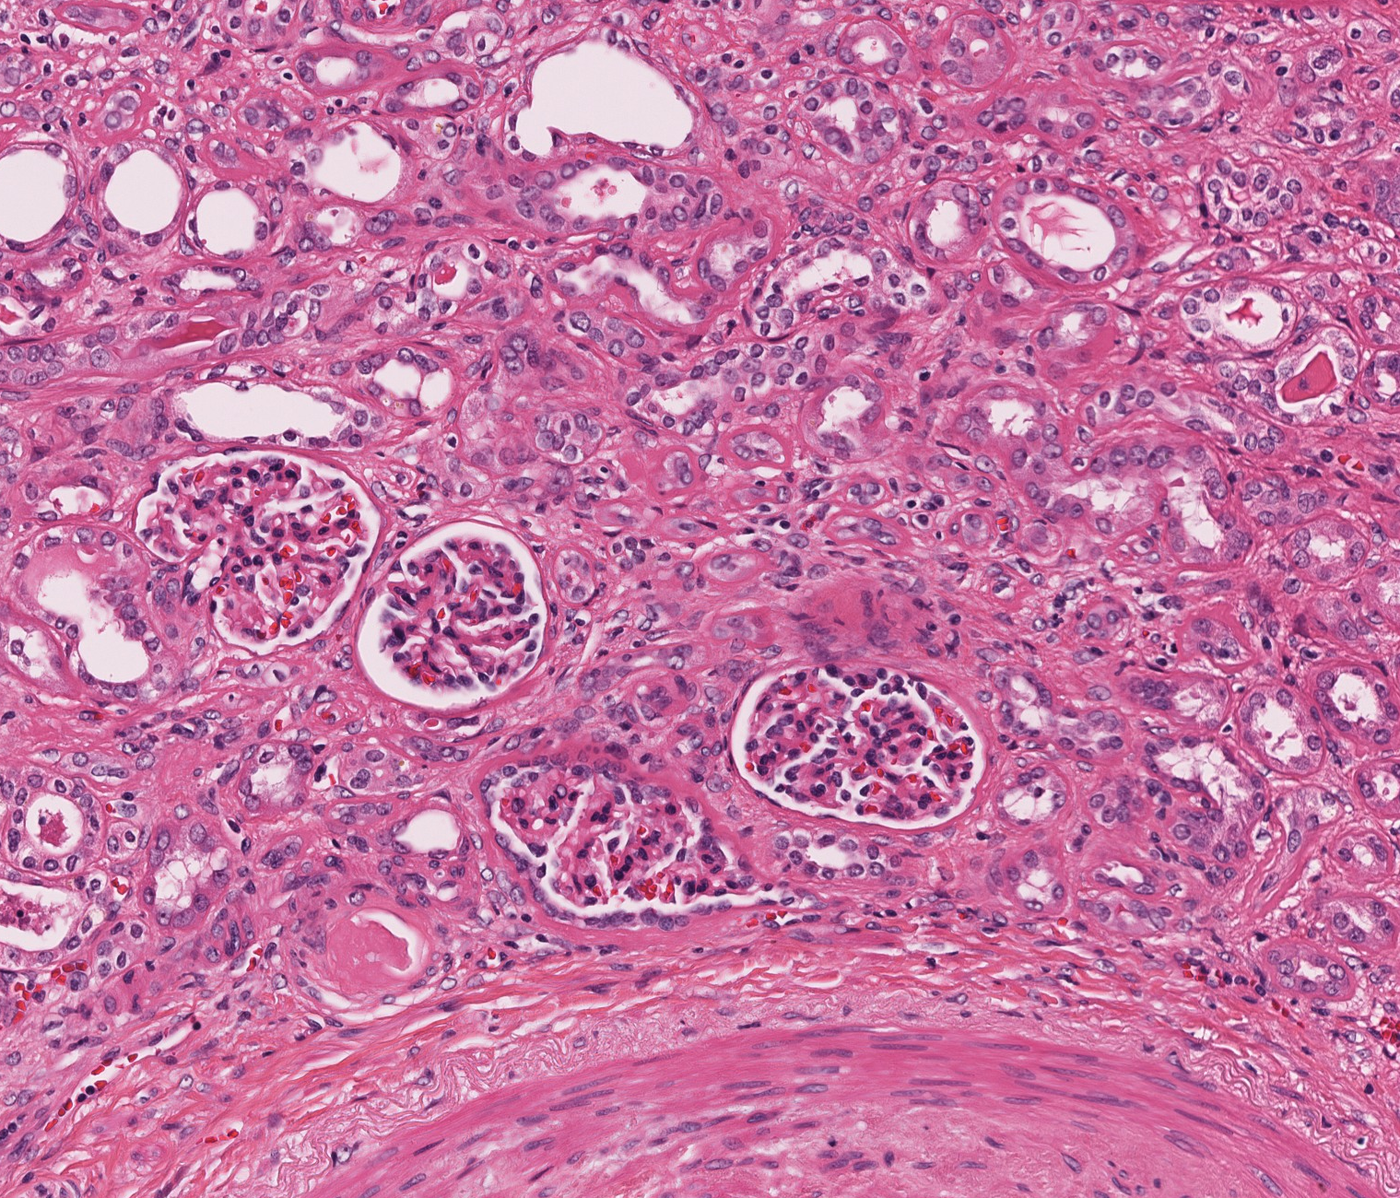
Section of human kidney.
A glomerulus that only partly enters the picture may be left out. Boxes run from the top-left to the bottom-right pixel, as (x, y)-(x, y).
4 glomeruli, none sclerotic.
Non-sclerosed:
- (123, 452)-(388, 668)
- (344, 512)-(560, 726)
- (488, 744)-(792, 934)
- (712, 658)-(988, 842)